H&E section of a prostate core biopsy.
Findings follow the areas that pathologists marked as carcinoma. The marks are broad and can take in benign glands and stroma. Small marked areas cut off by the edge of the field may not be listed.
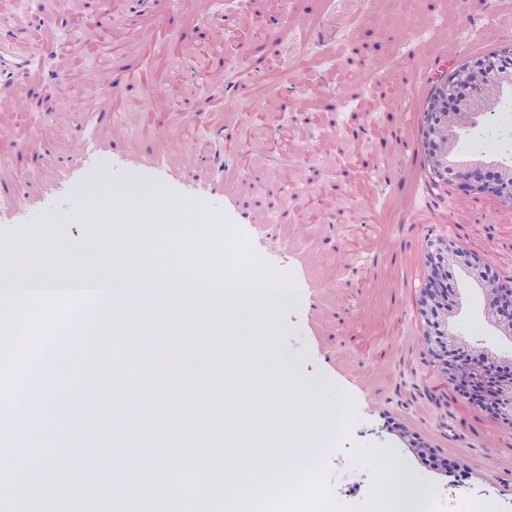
No carcinoma. Benign prostate.